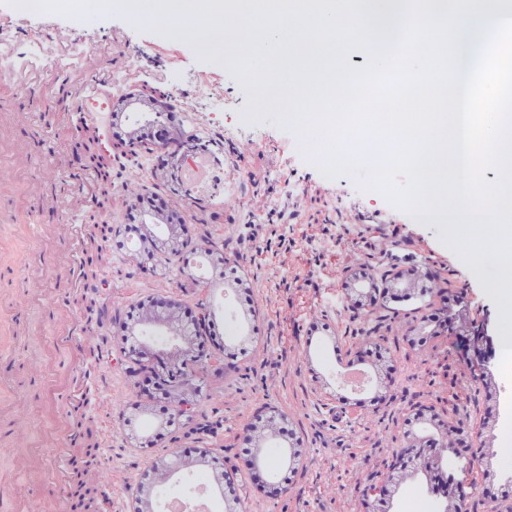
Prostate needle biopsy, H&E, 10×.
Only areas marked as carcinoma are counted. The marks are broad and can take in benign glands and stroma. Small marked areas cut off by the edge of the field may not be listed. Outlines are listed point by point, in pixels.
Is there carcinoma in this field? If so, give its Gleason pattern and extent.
Yes: adenocarcinoma of the prostate, Gleason pattern 3.
Pattern 3 in about 40% of the tissue.
Pattern 3:
135,80 104,108 103,146 115,159 150,165 158,175 131,194 106,234 106,252 149,279 170,275 192,290 134,299 115,336 119,367 146,377 114,415 116,442 149,455 132,483 130,511 245,511 246,482 267,501 294,501 307,475 307,441 290,405 279,398 256,403 231,435 221,461 184,420 201,397 199,375 219,390 229,379 225,365 234,371 248,368 263,351 263,320 239,265 209,246 201,228 205,215 239,205 251,187 251,172 218,131 185,110 162,80
339,271 334,291 350,311 344,342 341,343 340,330 327,310 304,314 290,324 288,337 293,365 310,389 364,415 371,415 387,404 402,412 390,432 391,446 397,456 361,480 353,511 396,511 396,496 406,483 423,483 424,492 440,501 440,511 465,511 473,488 511,505 511,474 497,471 493,444 495,405 489,375 492,342 479,307 463,299 454,328 456,349 468,363 476,387 477,434 473,444 460,416 410,391 407,386 410,369 405,368 400,375 387,349 378,344 351,349 348,344 348,333 368,313 383,313 392,325 405,325 405,346 411,364 421,349 447,332 445,313 442,310 428,312 433,286 425,261 392,244 388,256 375,267 358,265